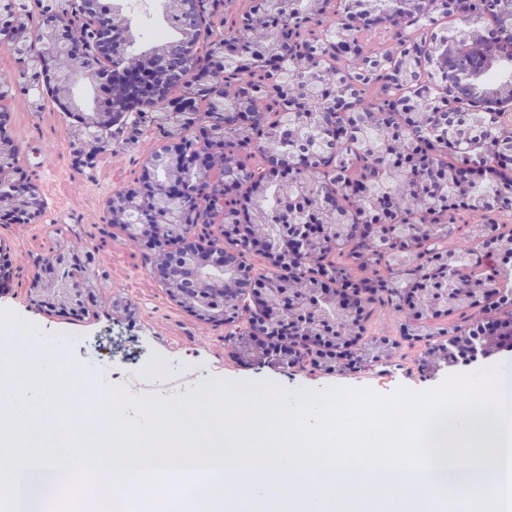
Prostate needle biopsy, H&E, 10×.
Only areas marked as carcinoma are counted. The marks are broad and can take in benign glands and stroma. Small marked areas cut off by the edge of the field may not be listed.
Prostatic adenocarcinoma, Gleason pattern 4 in nearly all of the tissue.
Cribriform pattern: absent.